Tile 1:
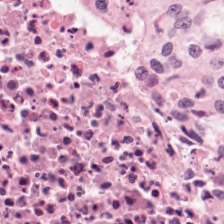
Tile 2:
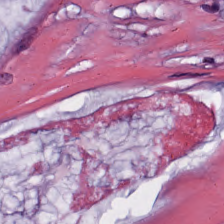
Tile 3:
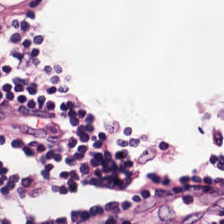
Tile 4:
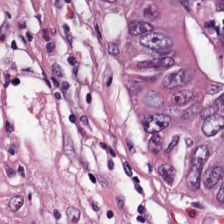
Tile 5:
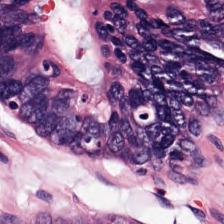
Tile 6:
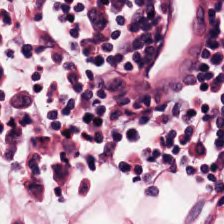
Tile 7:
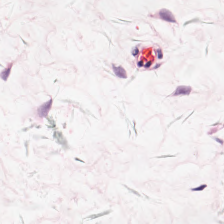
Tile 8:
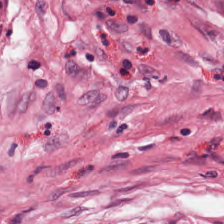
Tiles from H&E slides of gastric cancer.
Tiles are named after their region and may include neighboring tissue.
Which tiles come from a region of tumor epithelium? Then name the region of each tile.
Tiles 4 and 5.
Tile 1: debris.
Tile 2: mucin.
Tile 3: lymphocyte aggregate.
Tile 4: tumor epithelium.
Tile 5: tumor epithelium.
Tile 6: lymphocyte aggregate.
Tile 7: mucin.
Tile 8: stroma.